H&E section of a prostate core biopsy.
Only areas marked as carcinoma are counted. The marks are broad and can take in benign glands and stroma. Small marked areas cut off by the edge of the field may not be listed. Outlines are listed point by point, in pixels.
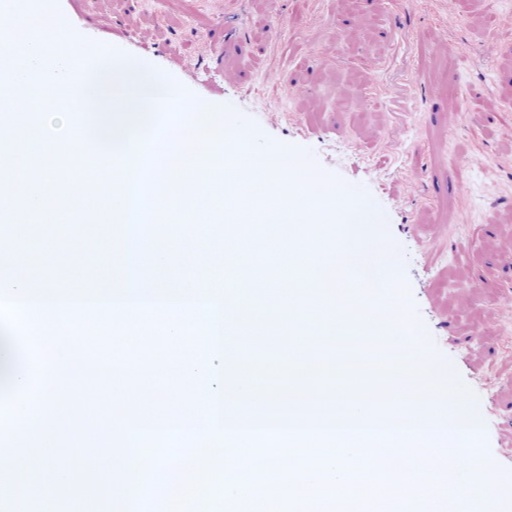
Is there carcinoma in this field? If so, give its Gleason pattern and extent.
Benign prostatic tissue; no carcinoma.